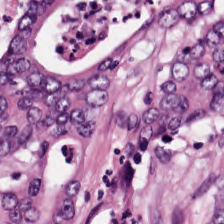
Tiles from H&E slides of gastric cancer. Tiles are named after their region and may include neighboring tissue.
Region of tumor epithelium.
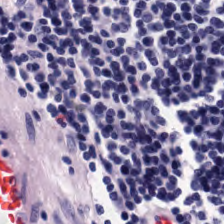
Region of lymphocyte aggregate.
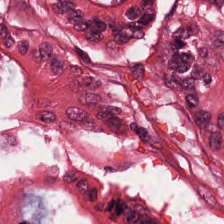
Region of tumor epithelium.
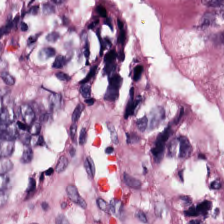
Region of tumor epithelium.